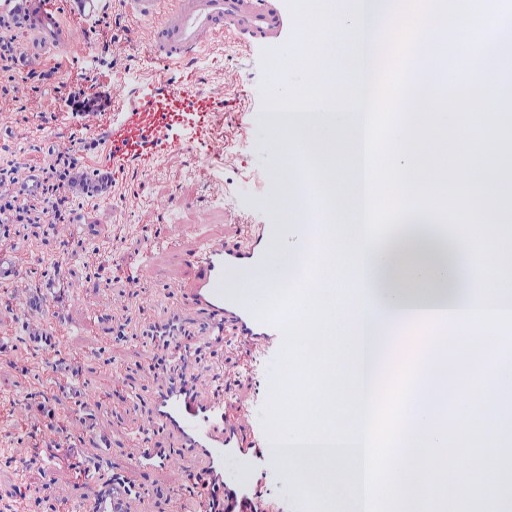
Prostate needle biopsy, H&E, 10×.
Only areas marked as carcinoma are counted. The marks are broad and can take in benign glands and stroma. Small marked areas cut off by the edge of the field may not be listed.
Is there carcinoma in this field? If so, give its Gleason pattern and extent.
Yes: adenocarcinoma of the prostate, Gleason pattern 3.
Pattern 3 in about 20% of the tissue.